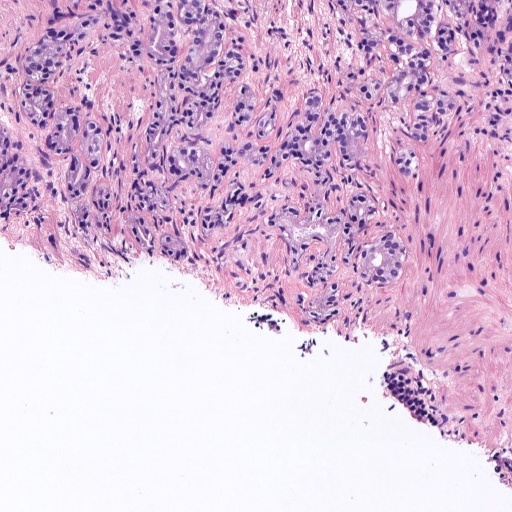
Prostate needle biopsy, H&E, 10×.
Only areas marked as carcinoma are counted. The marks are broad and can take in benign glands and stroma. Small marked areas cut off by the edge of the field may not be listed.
Adenocarcinoma, Gleason pattern 4 in about 65% of the tissue.